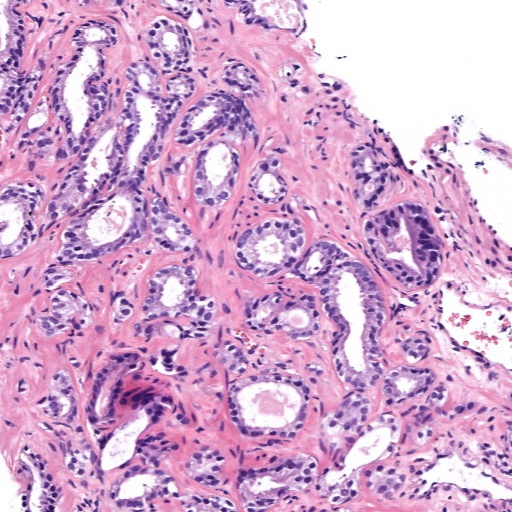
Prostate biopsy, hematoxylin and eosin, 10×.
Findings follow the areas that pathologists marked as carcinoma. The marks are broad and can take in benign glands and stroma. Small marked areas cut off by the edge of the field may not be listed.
Adenocarcinoma, Gleason pattern 3 in about 40% of the tissue.